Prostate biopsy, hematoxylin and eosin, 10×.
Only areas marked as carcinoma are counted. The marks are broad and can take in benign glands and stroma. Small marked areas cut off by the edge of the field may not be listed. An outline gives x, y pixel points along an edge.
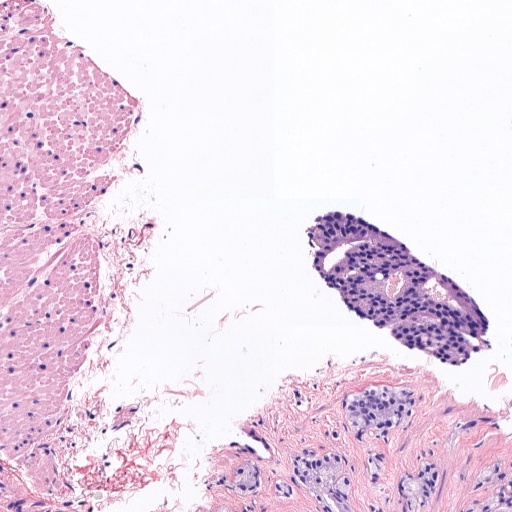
Prostatic adenocarcinoma, Gleason pattern 4 in under 5% of the tissue.
Pattern 4:
511,453 498,466 489,465 471,485 471,504 467,511 511,511